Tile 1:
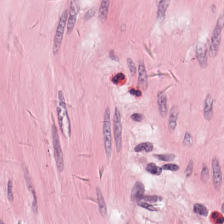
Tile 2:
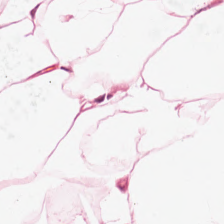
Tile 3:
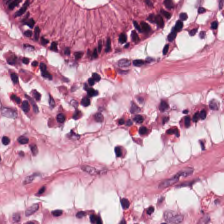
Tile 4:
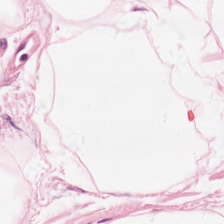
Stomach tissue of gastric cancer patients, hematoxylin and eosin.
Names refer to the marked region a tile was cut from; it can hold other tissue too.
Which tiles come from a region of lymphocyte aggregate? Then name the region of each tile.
None of them.
Tile 1: muscle.
Tile 2: adipose tissue.
Tile 3: normal mucosa.
Tile 4: adipose tissue.